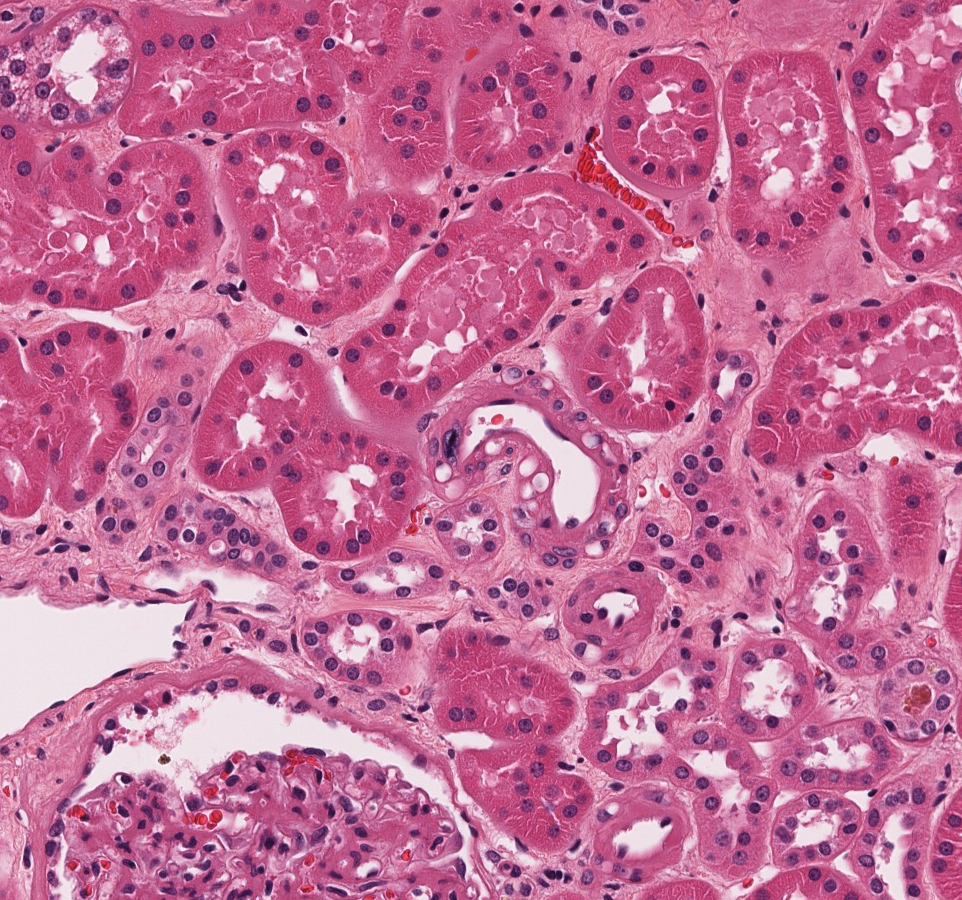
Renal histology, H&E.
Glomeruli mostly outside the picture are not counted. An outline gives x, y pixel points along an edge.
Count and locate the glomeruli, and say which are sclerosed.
One normal glomerulus.
Normal:
- 64,762 54,899 519,899 506,808 451,743 368,707 207,668 122,692 (cut by the edge)